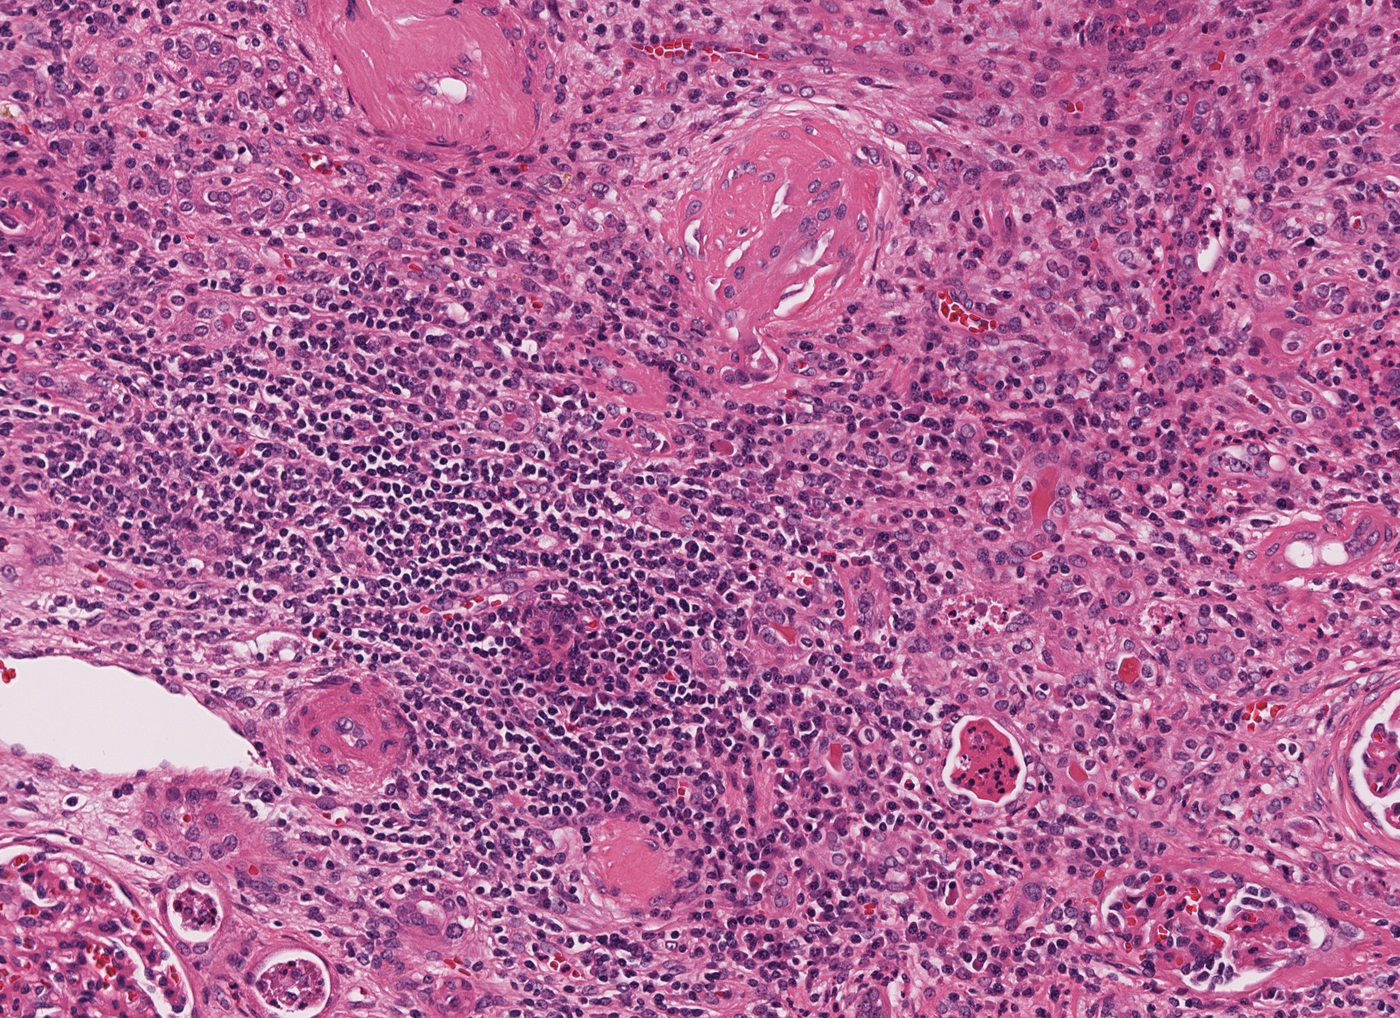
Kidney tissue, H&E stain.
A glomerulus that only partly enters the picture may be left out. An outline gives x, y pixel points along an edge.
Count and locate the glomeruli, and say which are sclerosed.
4 glomeruli: 2 non-sclerosed and 2 sclerotic.
Sclerotic:
- 298,0 341,103 382,146 438,168 498,172 549,143 555,84 510,0 (cut by the edge)
- 810,106 725,137 674,213 679,304 753,356 839,322 893,249 900,158
Non-sclerosed:
- 0,855 0,1017 209,1016 211,961 140,892 56,831 22,836 (cut by the edge)
- 1116,931 1154,985 1212,1010 1342,991 1392,949 1327,899 1207,858 1142,872